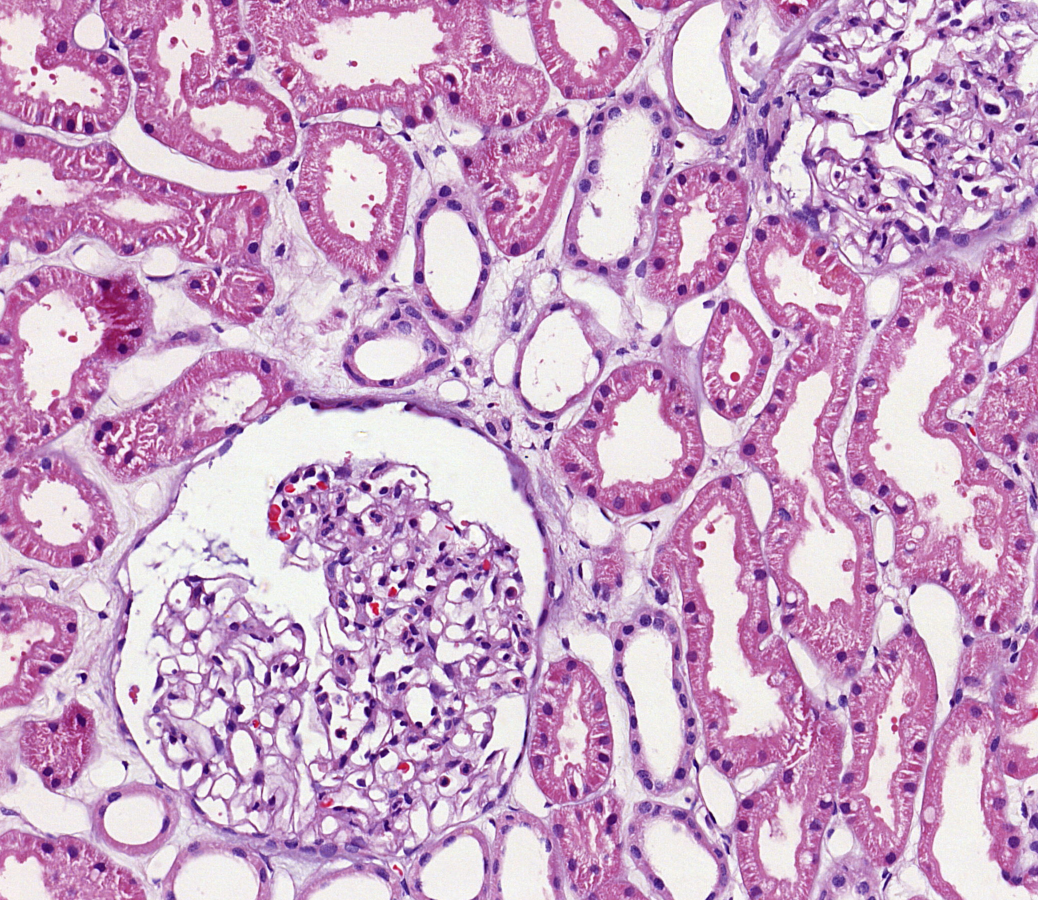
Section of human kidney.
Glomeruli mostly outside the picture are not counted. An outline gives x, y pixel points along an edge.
Non-sclerosed glomerulus: 482,367 297,385 182,475 102,590 104,737 183,862 321,894 465,866 560,754 588,463
Non-sclerosed glomerulus: 816,0 771,86 769,154 849,267 875,283 950,263 1037,208 1037,0 (cut by the edge)
2 glomeruli, none sclerotic.